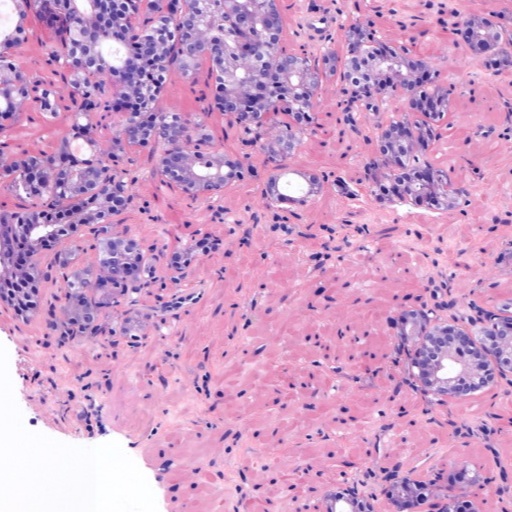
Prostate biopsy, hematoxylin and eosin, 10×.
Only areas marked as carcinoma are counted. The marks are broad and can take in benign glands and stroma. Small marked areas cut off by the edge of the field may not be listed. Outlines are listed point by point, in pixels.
Prostatic adenocarcinoma, Gleason pattern 4 in about 70% of the tissue.
Cribriform pattern: absent.
Pattern 4:
(8, 0) (0, 320) (76, 382) (278, 234) (395, 220) (436, 260) (400, 331) (418, 416) (314, 511) (511, 511) (511, 213) (450, 159) (450, 123) (511, 97) (511, 0)